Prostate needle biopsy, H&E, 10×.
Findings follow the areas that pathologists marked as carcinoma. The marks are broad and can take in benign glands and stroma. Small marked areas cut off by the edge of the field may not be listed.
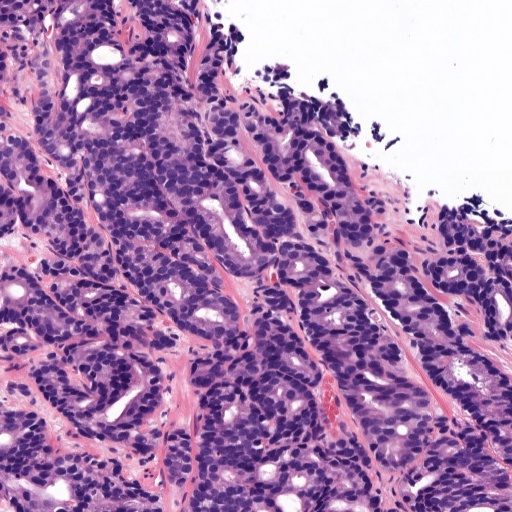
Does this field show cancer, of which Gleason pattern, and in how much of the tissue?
Yes: adenocarcinoma, Gleason pattern 4.
Pattern 4 in about 55% of the tissue.
There is a cribriform component.